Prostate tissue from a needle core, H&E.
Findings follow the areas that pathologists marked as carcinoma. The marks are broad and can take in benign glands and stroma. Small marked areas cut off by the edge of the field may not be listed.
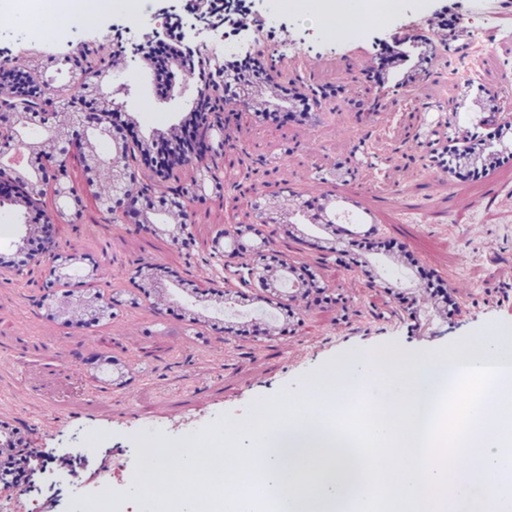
Adenocarcinoma, Gleason pattern 4 in about 60% of the tissue.